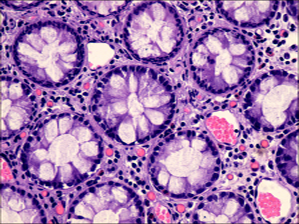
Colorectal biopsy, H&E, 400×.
The findings are those of normal colorectal mucosa.